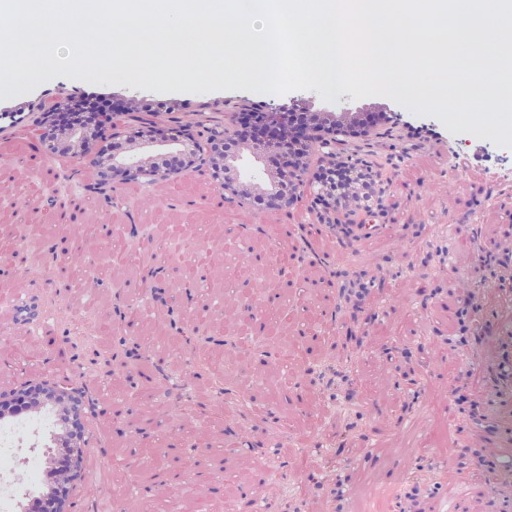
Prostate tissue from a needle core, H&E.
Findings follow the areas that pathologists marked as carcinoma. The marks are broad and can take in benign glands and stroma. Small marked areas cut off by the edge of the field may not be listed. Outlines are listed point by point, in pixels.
No carcinoma. Benign prostate.